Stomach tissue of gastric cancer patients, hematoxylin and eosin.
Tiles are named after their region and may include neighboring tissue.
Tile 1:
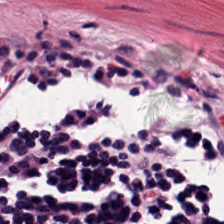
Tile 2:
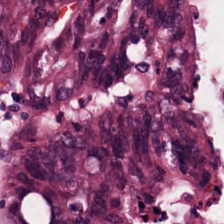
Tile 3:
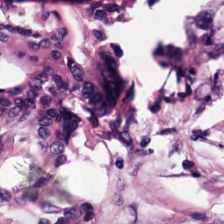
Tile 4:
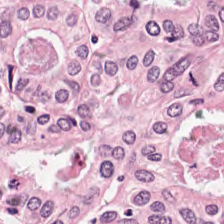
Tile 1: lymphocyte aggregate.
Tile 2: tumor epithelium.
Tile 3: tumor epithelium.
Tile 4: tumor epithelium.